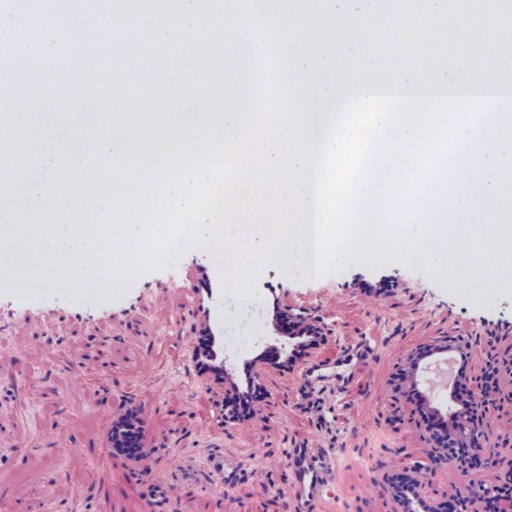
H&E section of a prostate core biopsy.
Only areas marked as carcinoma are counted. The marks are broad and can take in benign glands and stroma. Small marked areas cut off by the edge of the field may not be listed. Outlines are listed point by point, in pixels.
No carcinoma. Benign prostate.